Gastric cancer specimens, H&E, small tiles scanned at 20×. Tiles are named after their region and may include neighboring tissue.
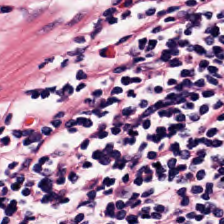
Region of lymphocyte aggregate.
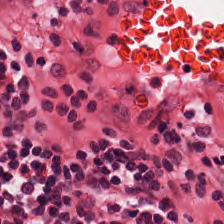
Region of lymphocyte aggregate.
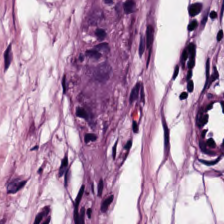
Region of stroma.
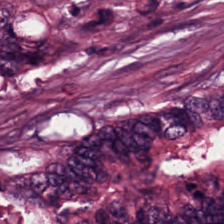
Region of tumor epithelium.
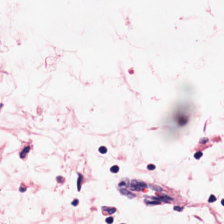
Region of mucin.
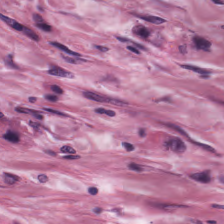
Region of stroma.